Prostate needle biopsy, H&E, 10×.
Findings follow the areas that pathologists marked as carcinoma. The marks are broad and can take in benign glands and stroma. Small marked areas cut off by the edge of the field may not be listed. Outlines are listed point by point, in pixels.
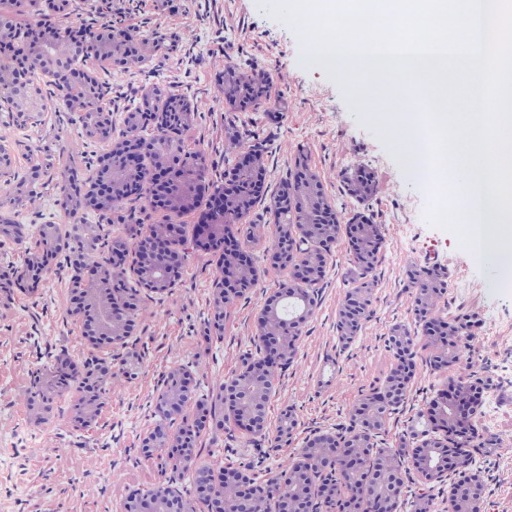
Adenocarcinoma, Gleason pattern 4 in nearly all of the tissue.
Pattern 4:
0,0 0,511 511,511 484,303 311,152 209,0